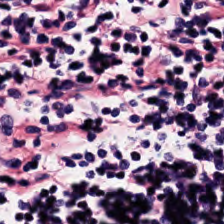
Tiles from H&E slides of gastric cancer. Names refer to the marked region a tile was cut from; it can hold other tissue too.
Tissue class: lymphocyte aggregate.